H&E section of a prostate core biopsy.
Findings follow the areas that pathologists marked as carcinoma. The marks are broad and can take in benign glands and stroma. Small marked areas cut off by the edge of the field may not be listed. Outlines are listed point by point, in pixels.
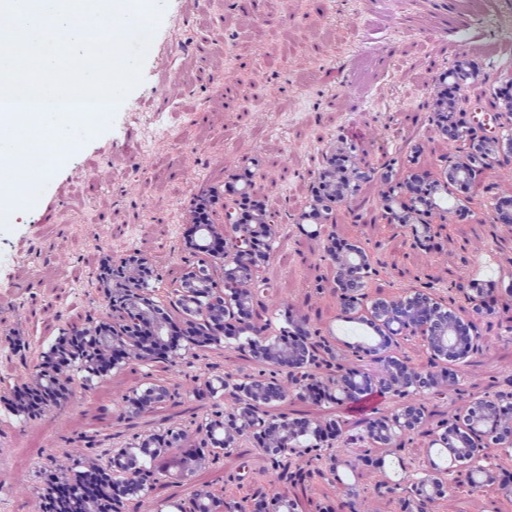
Diagnosis: adenocarcinoma
Gleason pattern 4: about 25% of the tissue
Gleason pattern 3: about 10% of the tissue
Pattern 4:
471,382 419,361 288,380 235,373 228,347 259,331 265,320 263,292 282,210 276,192 253,190 232,209 230,239 217,263 174,261 141,241 118,247 104,262 78,319 4,378 0,420 20,427 41,423 147,369 208,356 245,396 237,412 82,453 40,483 35,510 327,511 305,500 299,488 307,454 319,440 343,433 352,416 381,403 457,394
Pattern 3:
511,369 419,435 423,466 404,482 411,504 425,510 450,500 446,511 511,511
450,303 434,309 422,328 423,340 430,354 439,362 446,364 461,362 470,357 474,352 476,339 475,327 461,309
462,51 433,79 431,99 450,135 451,152 428,184 425,204 443,220 504,232 511,229 511,74 477,92 486,69